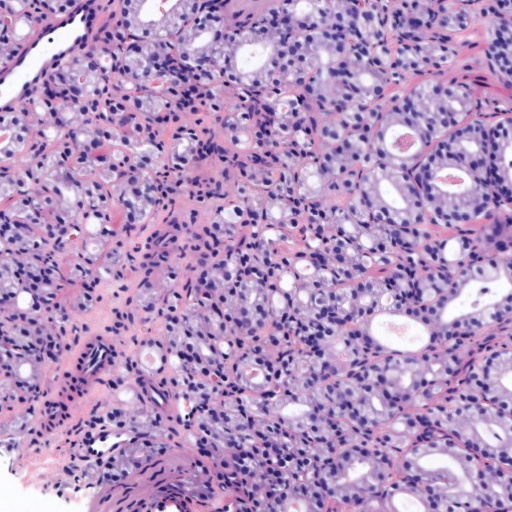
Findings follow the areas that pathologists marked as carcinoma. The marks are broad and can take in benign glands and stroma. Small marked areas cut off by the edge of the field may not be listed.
Prostate biopsy, hematoxylin and eosin, 10×.
Prostatic adenocarcinoma, Gleason pattern 4 in nearly all of the tissue.